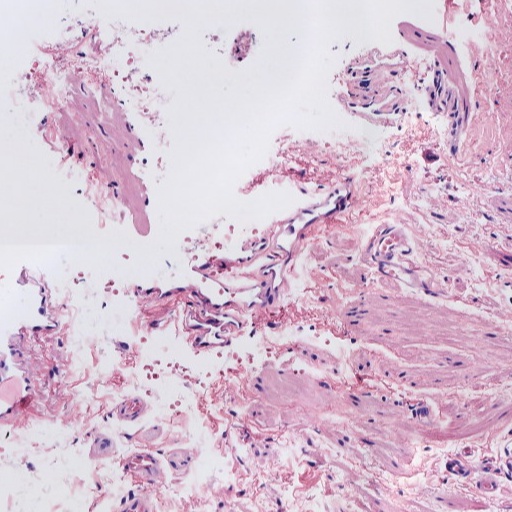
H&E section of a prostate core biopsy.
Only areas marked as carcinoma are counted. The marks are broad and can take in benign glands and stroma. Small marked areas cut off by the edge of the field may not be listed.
Benign prostatic tissue; no carcinoma.